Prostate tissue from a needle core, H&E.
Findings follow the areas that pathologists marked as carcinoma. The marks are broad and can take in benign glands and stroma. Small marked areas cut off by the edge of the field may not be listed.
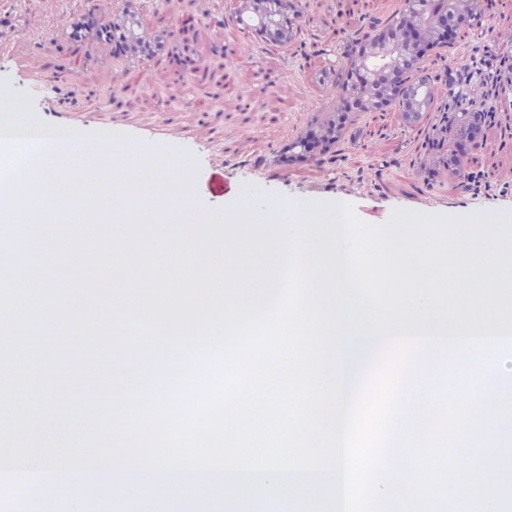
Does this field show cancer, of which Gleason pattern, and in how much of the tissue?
Yes: adenocarcinoma, Gleason pattern 4.
Pattern 4 in about 35% of the tissue.